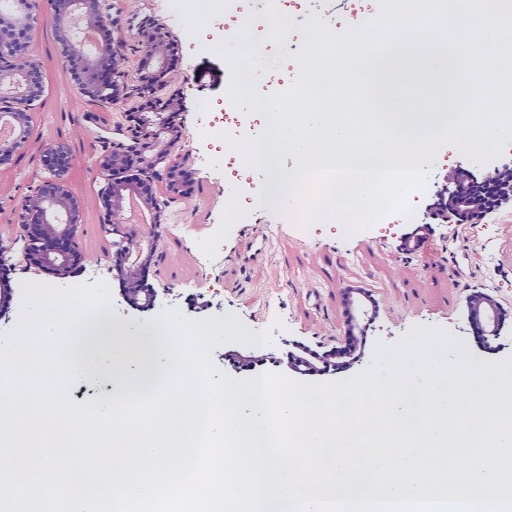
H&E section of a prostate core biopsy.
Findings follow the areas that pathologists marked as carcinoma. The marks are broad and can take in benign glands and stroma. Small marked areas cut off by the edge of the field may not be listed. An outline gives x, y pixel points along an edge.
Diagnosis: adenocarcinoma of the prostate
Gleason pattern 3: about 75% of the tissue
Pattern 3:
0,6 0,270 108,277 213,313 511,306 511,182 467,197 445,226 387,240 372,255 315,248 259,214 234,231 218,260 202,261 190,236 216,223 221,198 184,175 154,138 140,94 147,0